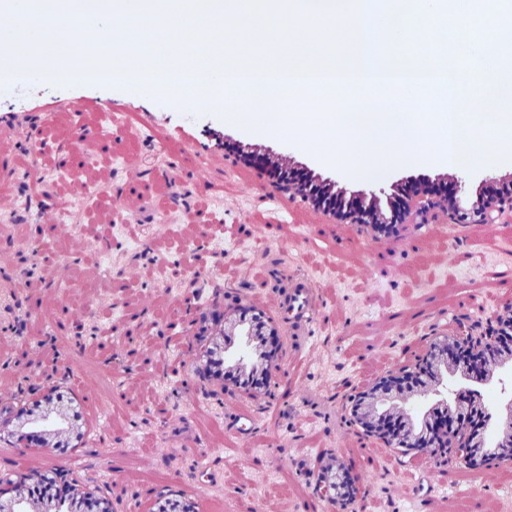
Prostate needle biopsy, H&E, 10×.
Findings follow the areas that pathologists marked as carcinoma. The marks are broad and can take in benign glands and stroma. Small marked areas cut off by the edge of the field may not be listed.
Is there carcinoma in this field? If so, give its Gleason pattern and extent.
Benign prostatic tissue; no carcinoma.